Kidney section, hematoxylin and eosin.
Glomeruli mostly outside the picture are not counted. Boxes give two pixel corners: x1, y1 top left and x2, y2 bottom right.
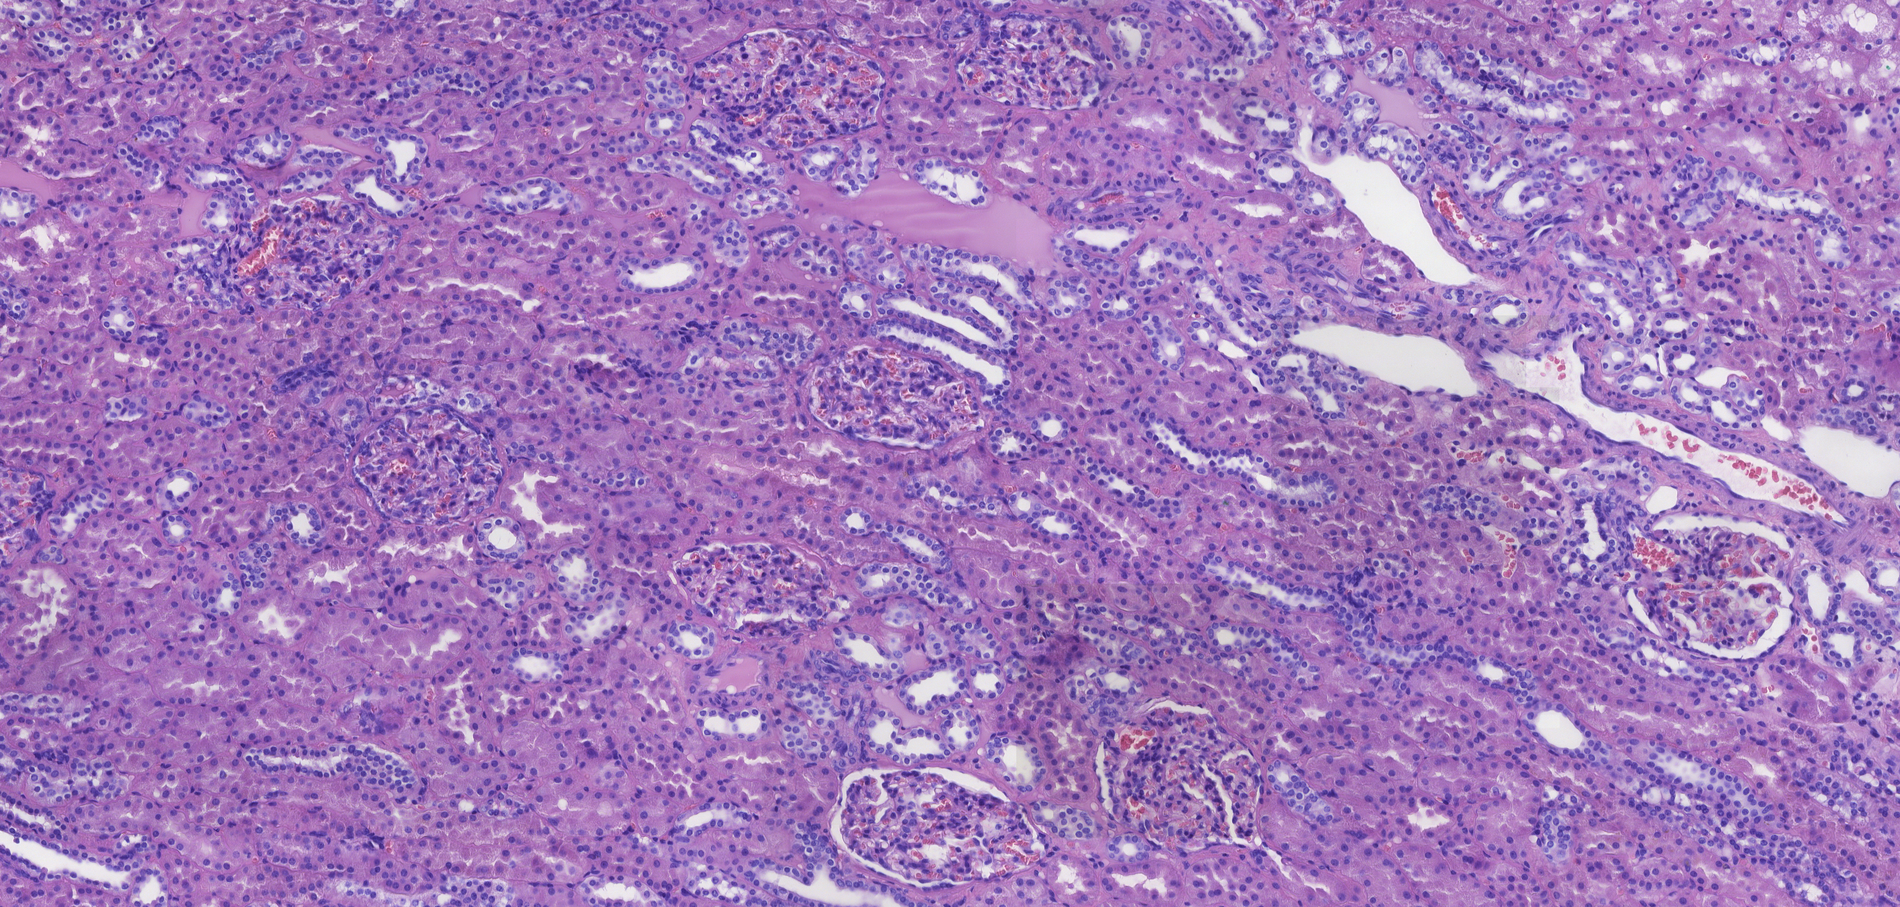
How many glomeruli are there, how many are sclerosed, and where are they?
8 glomeruli, none sclerotic.
Non-sclerosed:
- x1=227 y1=193 x2=397 y2=310
- x1=346 y1=407 x2=500 y2=529
- x1=677 y1=537 x2=843 y2=639
- x1=693 y1=28 x2=886 y2=154
- x1=813 y1=342 x2=989 y2=451
- x1=831 y1=759 x2=1049 y2=889
- x1=1096 y1=692 x2=1263 y2=852
- x1=1622 y1=505 x2=1805 y2=667